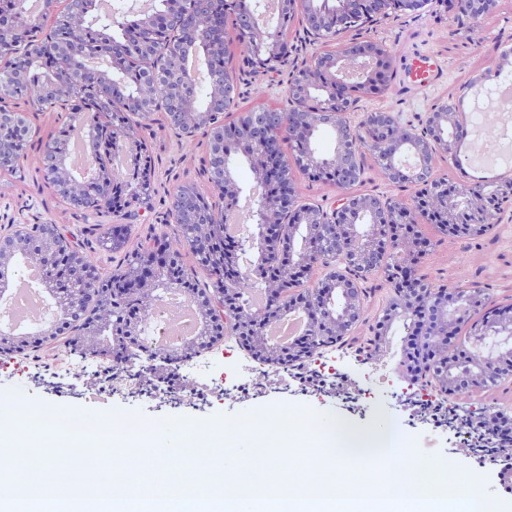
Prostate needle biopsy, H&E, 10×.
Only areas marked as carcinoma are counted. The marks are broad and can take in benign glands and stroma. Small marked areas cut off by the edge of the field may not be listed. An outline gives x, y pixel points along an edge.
Adenocarcinoma, Gleason pattern 3 in nearly all of the tissue.
Pattern 3:
0,0 0,381 362,422 386,386 511,496 511,0